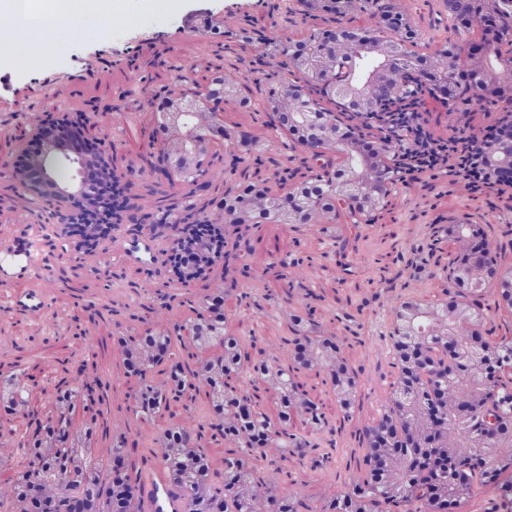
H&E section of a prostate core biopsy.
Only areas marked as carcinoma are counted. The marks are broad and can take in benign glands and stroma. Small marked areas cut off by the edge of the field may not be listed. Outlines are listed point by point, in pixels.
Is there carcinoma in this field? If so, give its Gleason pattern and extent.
Yes: adenocarcinoma of the prostate, Gleason patterns 4 and 5.
Pattern 4 in about 30% and pattern 5 in about 25% of the tissue.
Pattern 4:
454,50 406,54 422,45 421,37 392,4 372,7 373,30 354,26 355,0 295,0 300,13 318,14 330,24 320,31 272,35 234,31 220,25 211,12 198,10 186,16 189,33 232,50 276,56 283,64 247,79 211,75 197,91 174,93 153,117 164,144 158,165 172,185 192,185 207,170 209,140 239,156 270,152 261,129 217,107 219,102 239,108 253,104 314,167 307,179 276,191 228,195 215,210 222,231 257,233 282,222 295,231 315,233 338,222 340,204 354,227 367,229 381,218 389,200 386,161 393,150 385,137 367,141 351,119 382,118 420,91 440,104 456,104 463,93
463,214 438,216 422,232 422,261 442,294 391,307 391,402 367,472 330,501 332,511 511,511 511,262 494,277 495,245
442,0 462,32 476,34 460,63 464,87 467,81 486,95 510,105 494,116 481,131 473,158 475,172 484,181 511,189 511,0 498,0 499,4 490,10 472,10 458,0
Pattern 5:
0,299 0,511 154,511 148,467 180,511 303,511 260,465 313,478 343,456 341,441 311,440 325,429 314,390 353,422 355,374 310,320 288,318 271,349 253,320 240,331 203,308 143,324 117,299 51,308 33,285